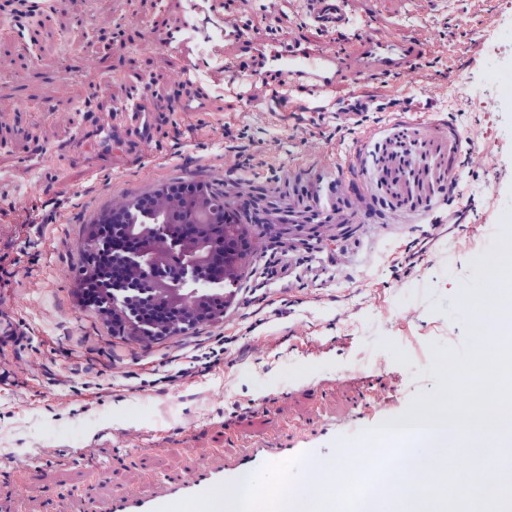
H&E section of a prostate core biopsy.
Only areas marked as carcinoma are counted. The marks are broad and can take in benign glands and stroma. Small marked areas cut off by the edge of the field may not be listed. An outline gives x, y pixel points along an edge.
Prostatic adenocarcinoma, Gleason pattern 4 in about 10% of the tissue.
Pattern 4:
(203, 184) (173, 182) (103, 210) (88, 227) (70, 300) (93, 308) (115, 340) (147, 348) (208, 328) (245, 287) (257, 238)